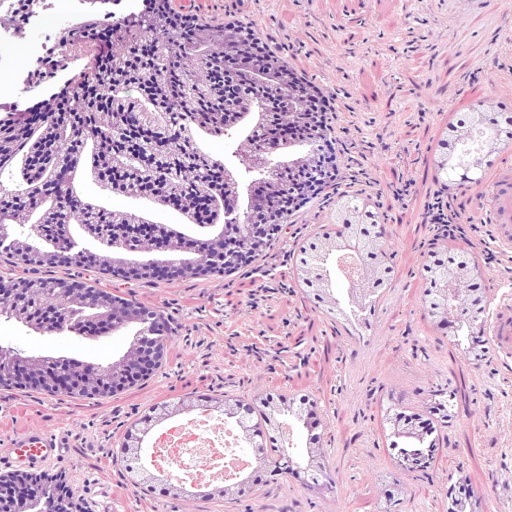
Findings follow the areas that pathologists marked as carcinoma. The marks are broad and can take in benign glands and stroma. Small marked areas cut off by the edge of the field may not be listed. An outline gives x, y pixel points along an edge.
Prostate needle biopsy, H&E, 10×.
Adenocarcinoma, Gleason pattern 3 in about 35% of the tissue.
Pattern 3:
510,90 464,88 414,132 393,182 344,185 290,246 279,375 181,383 117,414 104,451 127,491 173,511 485,511 464,420 491,252 481,210 511,146